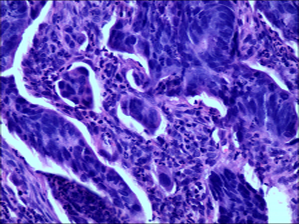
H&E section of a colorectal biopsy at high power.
Impression: adenocarcinoma.